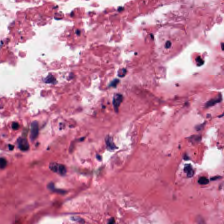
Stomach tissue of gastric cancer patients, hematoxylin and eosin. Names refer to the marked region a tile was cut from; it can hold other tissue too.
Region of debris.
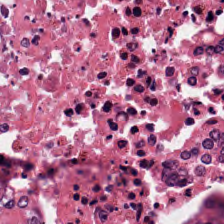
Region of debris.